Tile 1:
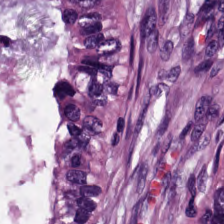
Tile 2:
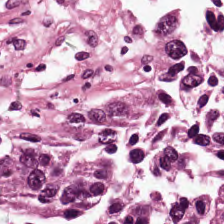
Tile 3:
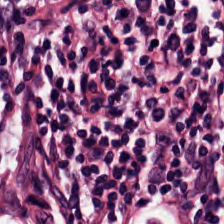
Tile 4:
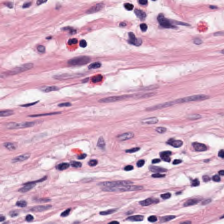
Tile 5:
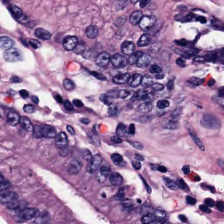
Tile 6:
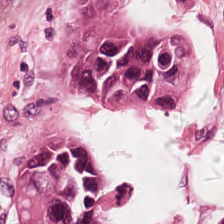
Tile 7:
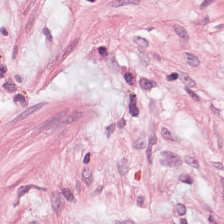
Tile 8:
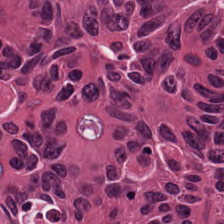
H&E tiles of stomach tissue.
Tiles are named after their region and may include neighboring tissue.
Tile 1: tumor epithelium.
Tile 2: tumor epithelium.
Tile 3: lymphocyte aggregate.
Tile 4: stroma.
Tile 5: tumor epithelium.
Tile 6: tumor epithelium.
Tile 7: stroma.
Tile 8: tumor epithelium.